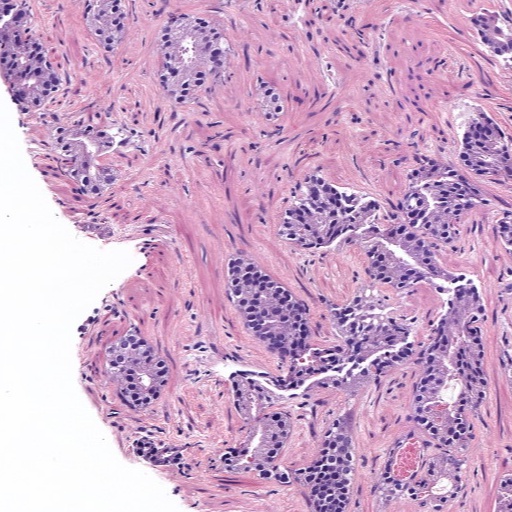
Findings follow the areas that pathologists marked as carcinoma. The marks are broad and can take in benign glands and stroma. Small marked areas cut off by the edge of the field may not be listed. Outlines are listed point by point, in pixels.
Prostate needle biopsy, H&E, 10×.
Prostatic adenocarcinoma, Gleason pattern 4 in about 50% and pattern 3 in under 5% of the tissue.
Cribriform pattern: absent.
Pattern 4:
15,120 37,119 69,75 124,49 134,32 134,0 0,0 5,95
503,97 464,97 448,153 389,188 312,163 272,202 282,255 224,251 223,301 204,316 238,343 235,368 190,382 228,449 234,511 511,511
Pattern 3:
176,10 156,23 155,41 162,56 156,83 171,104 191,109 228,82 232,53 224,32 207,14